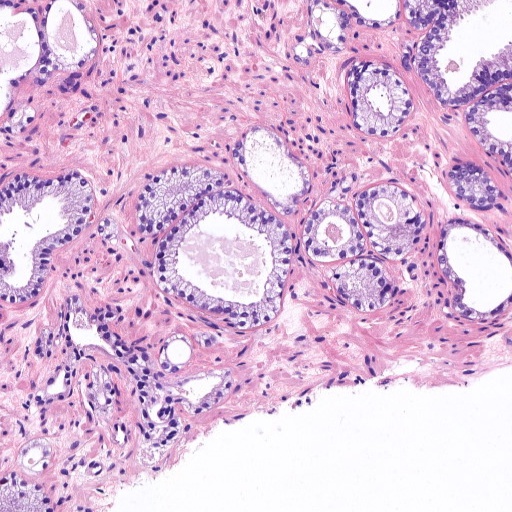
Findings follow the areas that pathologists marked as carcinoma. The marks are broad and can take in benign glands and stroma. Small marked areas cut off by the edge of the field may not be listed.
H&E section of a prostate core biopsy.
Prostatic adenocarcinoma, Gleason pattern 3 in about 40% of the tissue.